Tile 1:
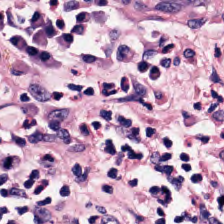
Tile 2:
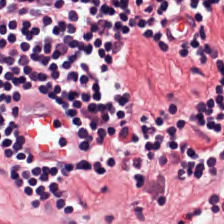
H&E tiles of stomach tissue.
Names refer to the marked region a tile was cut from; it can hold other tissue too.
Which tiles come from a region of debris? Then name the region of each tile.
None of them.
Tile 1: lymphocyte aggregate.
Tile 2: lymphocyte aggregate.